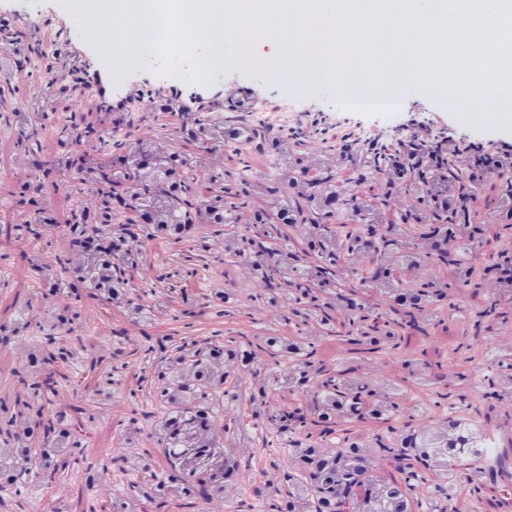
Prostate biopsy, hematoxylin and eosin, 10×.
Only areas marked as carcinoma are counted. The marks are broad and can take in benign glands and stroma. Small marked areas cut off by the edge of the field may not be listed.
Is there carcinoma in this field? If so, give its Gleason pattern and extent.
Yes: adenocarcinoma, Gleason pattern 5.
Pattern 5 in nearly all of the tissue.